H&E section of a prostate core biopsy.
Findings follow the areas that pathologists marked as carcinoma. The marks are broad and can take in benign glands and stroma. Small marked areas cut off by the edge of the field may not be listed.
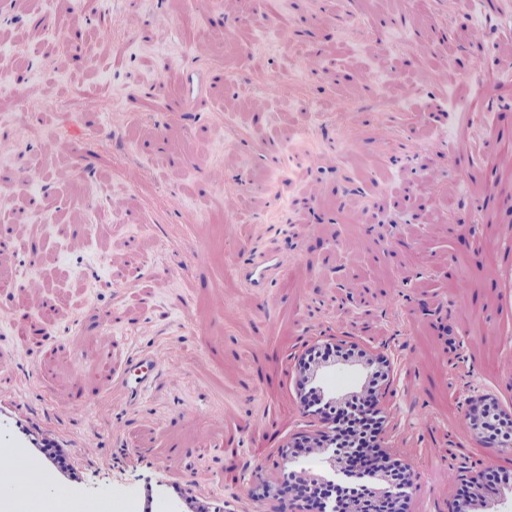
Benign prostatic tissue; no carcinoma.